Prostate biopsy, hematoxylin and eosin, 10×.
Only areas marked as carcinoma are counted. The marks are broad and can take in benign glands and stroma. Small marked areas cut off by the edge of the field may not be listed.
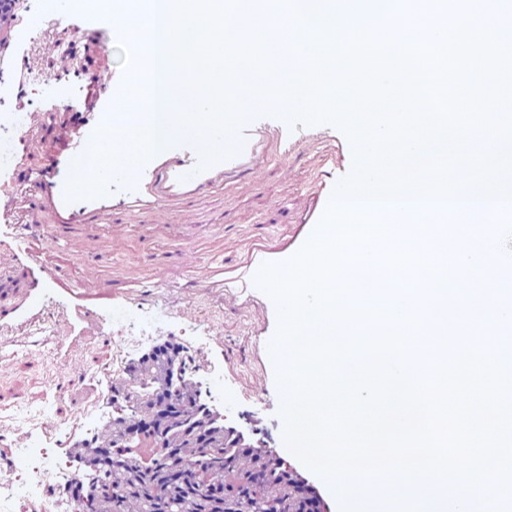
Diagnosis: adenocarcinoma
Gleason pattern 4: under 5% of the tissue
Cribriform pattern: absent.